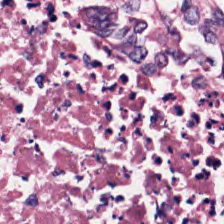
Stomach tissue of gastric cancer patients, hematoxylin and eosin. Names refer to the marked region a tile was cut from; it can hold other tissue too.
Region of debris.
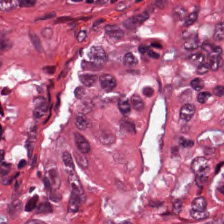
Region of tumor epithelium.
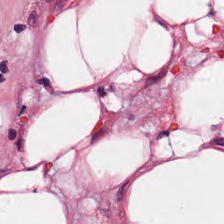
Region of adipose tissue.
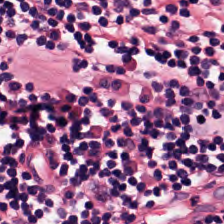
Region of lymphocyte aggregate.
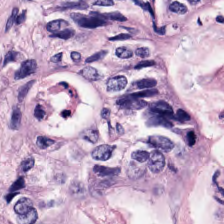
Region of tumor epithelium.
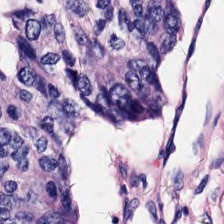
Region of tumor epithelium.